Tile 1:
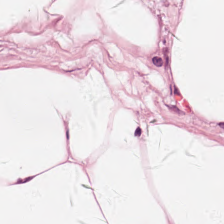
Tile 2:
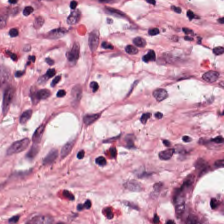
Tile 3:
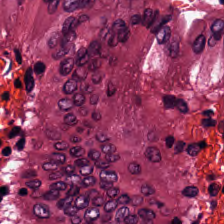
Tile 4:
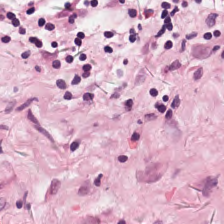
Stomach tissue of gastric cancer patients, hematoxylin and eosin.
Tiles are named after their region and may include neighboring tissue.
Tile 1: adipose tissue.
Tile 2: stroma.
Tile 3: tumor epithelium.
Tile 4: stroma.